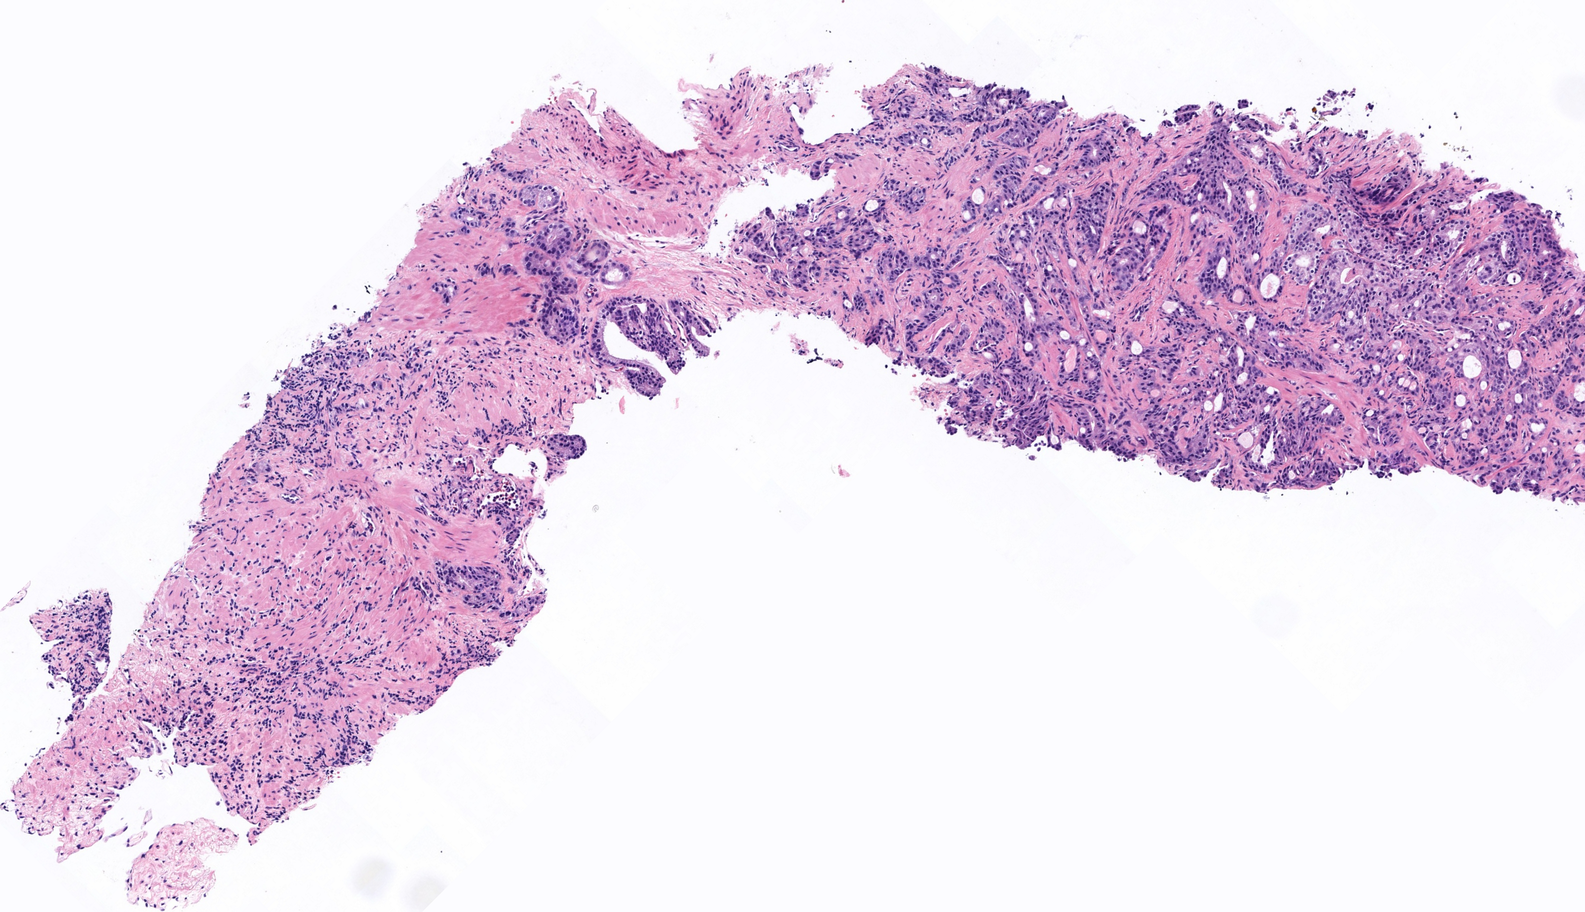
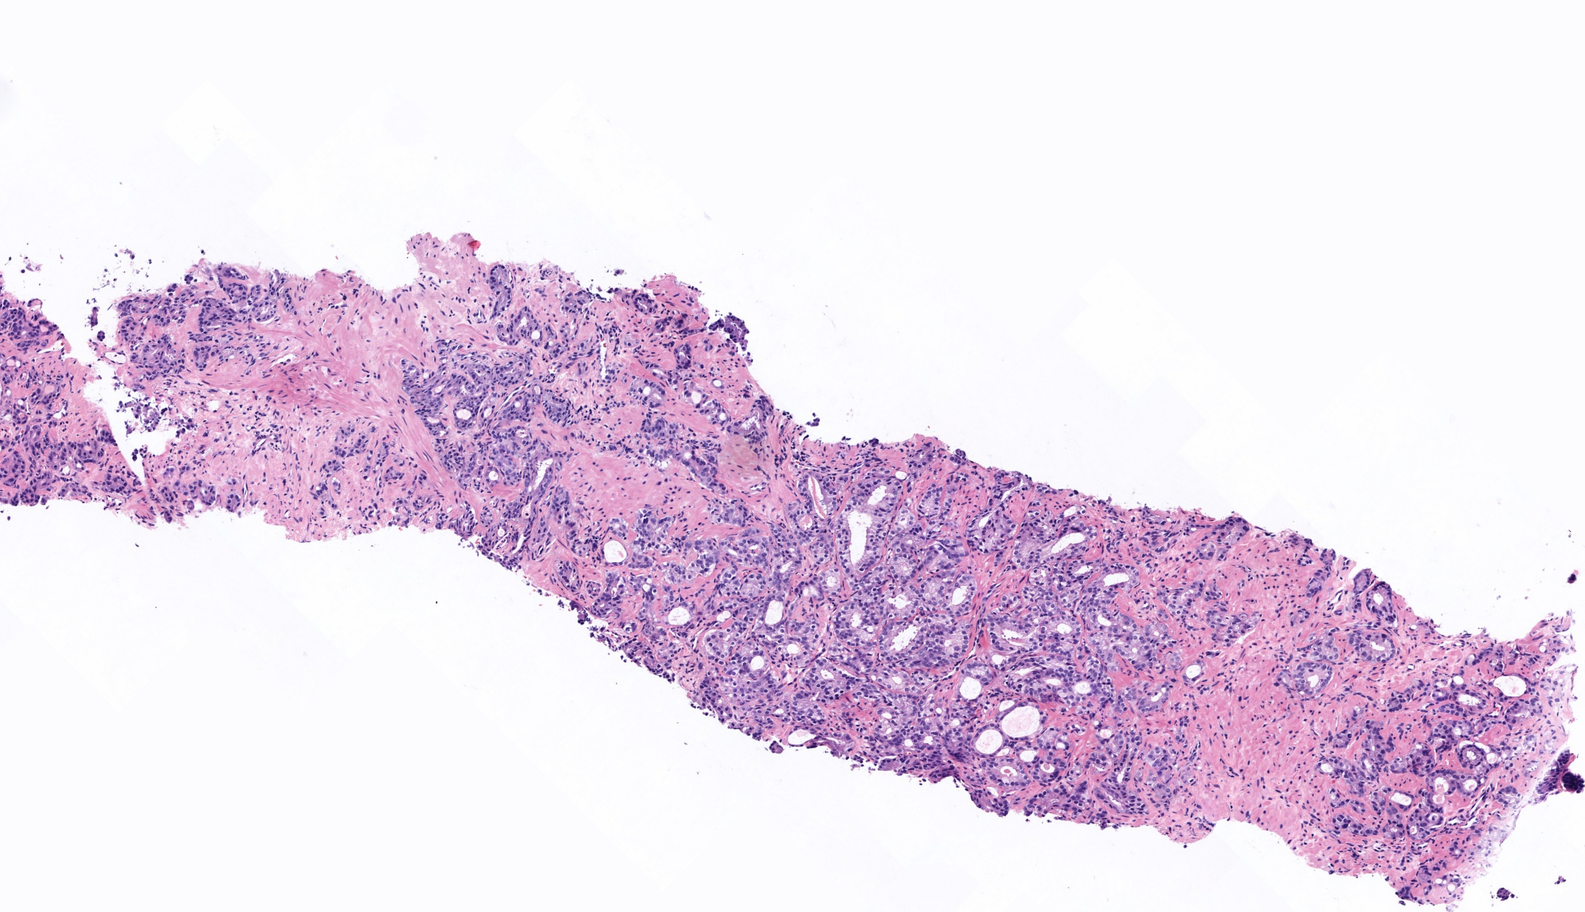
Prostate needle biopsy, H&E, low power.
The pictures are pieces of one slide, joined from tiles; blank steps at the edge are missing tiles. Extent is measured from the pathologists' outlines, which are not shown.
Prostatic adenocarcinoma. The tumor in these pieces is Gleason patterns 4 and 3 and involves about 60% of the tissue.
The biopsy was reported as Gleason score 4+5=9, grade group 5.